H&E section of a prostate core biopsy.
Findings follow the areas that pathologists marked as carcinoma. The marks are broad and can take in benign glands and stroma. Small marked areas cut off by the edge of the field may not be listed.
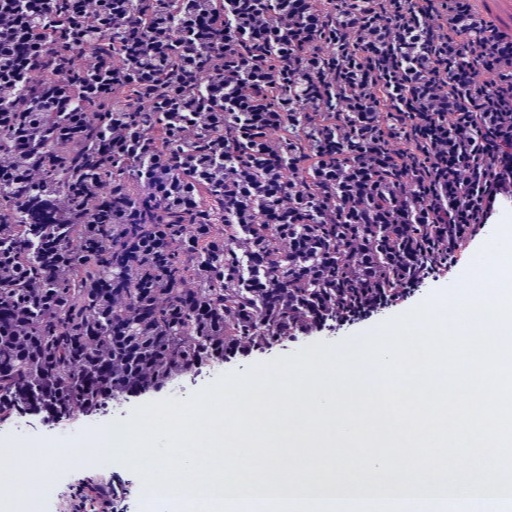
Diagnosis: adenocarcinoma of the prostate
Gleason pattern 5: nearly all of the tissue